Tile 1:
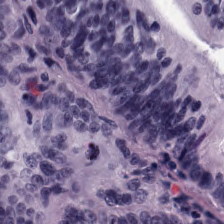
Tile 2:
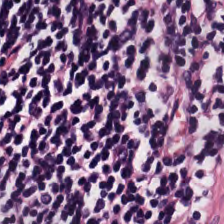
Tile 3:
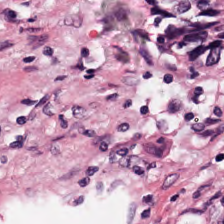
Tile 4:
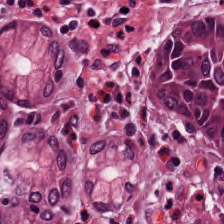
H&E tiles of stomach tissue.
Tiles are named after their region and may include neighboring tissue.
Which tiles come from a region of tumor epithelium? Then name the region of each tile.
Tile 1.
Tile 1: tumor epithelium.
Tile 2: lymphocyte aggregate.
Tile 3: stroma.
Tile 4: normal mucosa.